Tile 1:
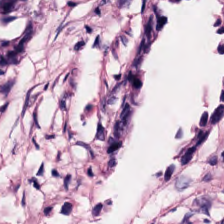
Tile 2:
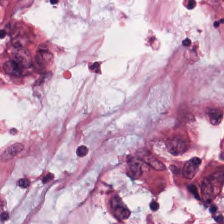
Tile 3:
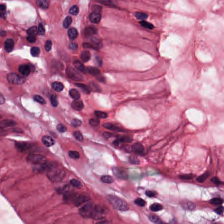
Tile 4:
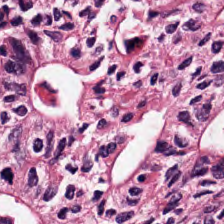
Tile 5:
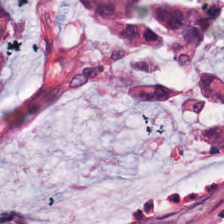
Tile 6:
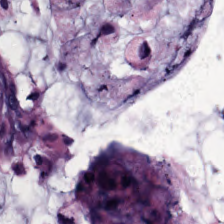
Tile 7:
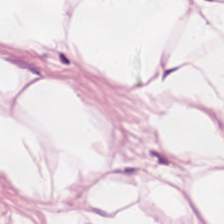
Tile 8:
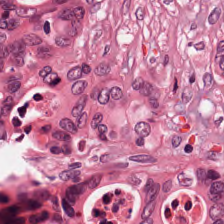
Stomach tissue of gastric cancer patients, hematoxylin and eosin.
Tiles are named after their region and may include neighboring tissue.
Tile 1: stroma.
Tile 2: mucus.
Tile 3: normal mucosa.
Tile 4: tumor epithelium.
Tile 5: mucus.
Tile 6: mucus.
Tile 7: adipose tissue.
Tile 8: tumor epithelium.